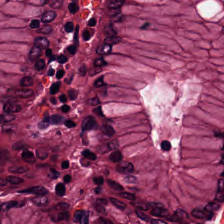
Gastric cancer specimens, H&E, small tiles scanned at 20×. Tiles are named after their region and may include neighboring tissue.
Tissue class: normal mucosa.
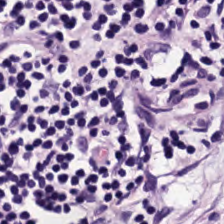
Tissue class: lymphocyte aggregate.